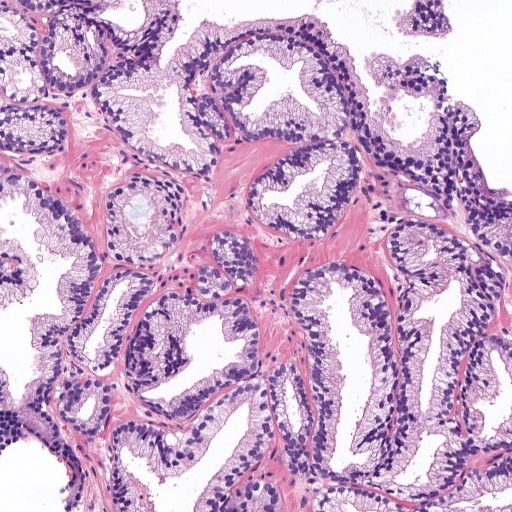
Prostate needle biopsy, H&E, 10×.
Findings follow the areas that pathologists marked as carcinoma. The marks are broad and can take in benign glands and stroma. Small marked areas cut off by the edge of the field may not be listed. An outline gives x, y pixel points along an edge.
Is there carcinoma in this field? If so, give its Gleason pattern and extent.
Yes: prostatic adenocarcinoma, Gleason pattern 3.
Pattern 3 in nearly all of the tissue.
Pattern 3:
(0, 0) (0, 203) (31, 218) (29, 241) (0, 224) (0, 311) (62, 260) (56, 309) (26, 318) (33, 375) (0, 363) (0, 457) (45, 451) (60, 511) (158, 511) (243, 416) (189, 511) (511, 511) (511, 404) (487, 417) (511, 385) (511, 184) (443, 63) (353, 53) (316, 10)
(391, 12) (394, 30) (405, 39) (443, 41) (455, 30) (447, 12) (447, 0) (408, 0) (407, 6) (397, 6)